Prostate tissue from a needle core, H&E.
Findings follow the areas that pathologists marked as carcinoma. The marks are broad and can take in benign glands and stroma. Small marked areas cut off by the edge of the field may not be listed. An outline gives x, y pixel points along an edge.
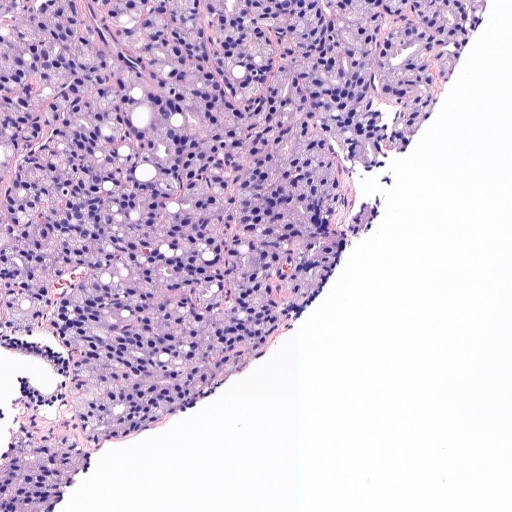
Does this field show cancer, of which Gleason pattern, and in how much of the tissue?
Yes: prostatic adenocarcinoma, Gleason pattern 4.
Pattern 4 in about 75% of the tissue.
Pattern 4:
(253, 0) (0, 0) (0, 326) (66, 347) (90, 441) (206, 391) (333, 256) (347, 193) (305, 63)